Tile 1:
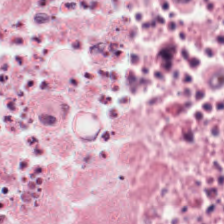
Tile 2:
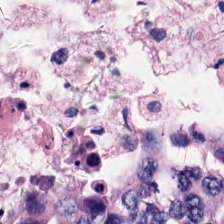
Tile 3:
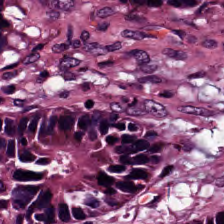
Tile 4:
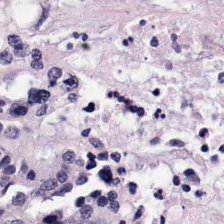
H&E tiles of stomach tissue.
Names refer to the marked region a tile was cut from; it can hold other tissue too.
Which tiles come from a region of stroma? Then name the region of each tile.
None of them.
Tile 1: debris.
Tile 2: debris.
Tile 3: tumor epithelium.
Tile 4: debris.